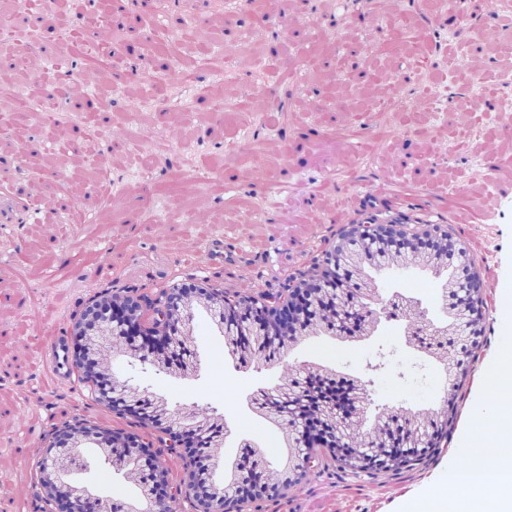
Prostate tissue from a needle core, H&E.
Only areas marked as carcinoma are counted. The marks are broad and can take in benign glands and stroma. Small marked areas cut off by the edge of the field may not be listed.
Benign prostatic tissue; no carcinoma.